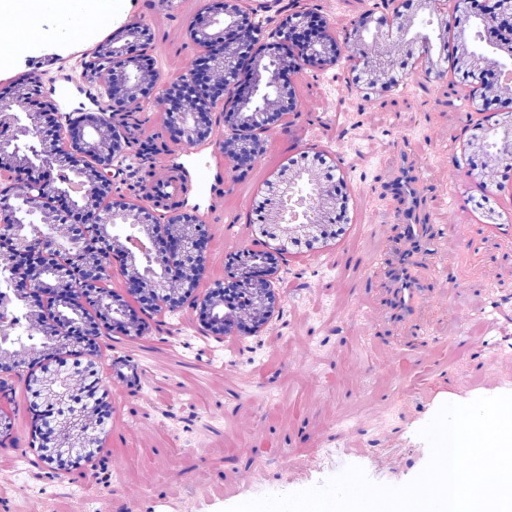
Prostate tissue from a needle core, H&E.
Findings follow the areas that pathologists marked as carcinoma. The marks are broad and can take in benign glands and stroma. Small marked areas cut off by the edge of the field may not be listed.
Diagnosis: prostatic adenocarcinoma
Gleason pattern 3: about 65% of the tissue